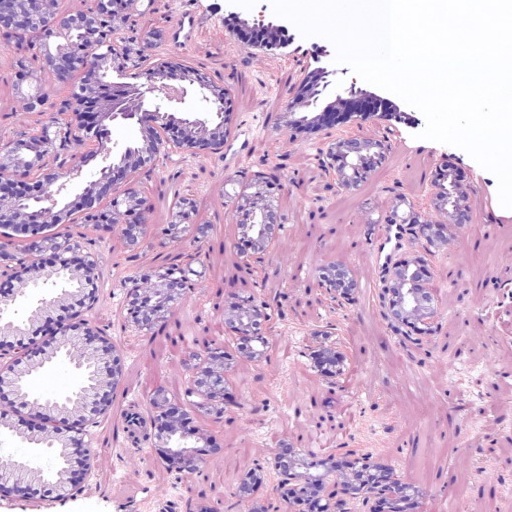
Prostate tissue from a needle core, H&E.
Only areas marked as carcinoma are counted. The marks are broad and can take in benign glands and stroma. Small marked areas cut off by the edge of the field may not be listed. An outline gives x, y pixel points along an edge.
Adenocarcinoma, Gleason pattern 4 in about 20% of the tissue.
Cribriform pattern: absent.
Pattern 4:
0,236 2,274 92,257 115,286 131,355 209,429 240,425 250,390 274,370 323,388 340,388 352,376 339,348 357,330 368,292 345,257 244,258 230,247 227,218 197,199 161,197 145,184 125,186 100,218 43,239